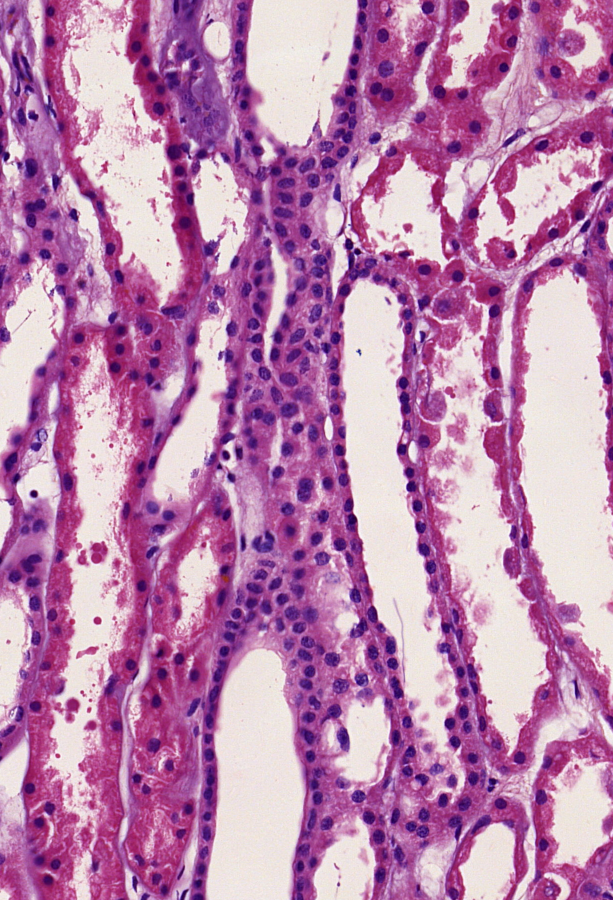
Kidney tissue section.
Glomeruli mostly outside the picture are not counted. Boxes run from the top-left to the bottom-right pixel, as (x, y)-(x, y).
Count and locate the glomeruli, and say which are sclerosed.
No glomeruli in this field.